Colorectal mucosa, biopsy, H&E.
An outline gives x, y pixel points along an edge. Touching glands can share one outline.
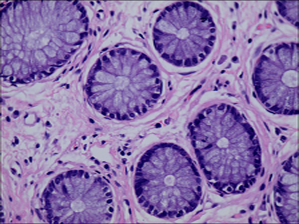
Glands:
(76, 0) (11, 0) (0, 10) (0, 79) (34, 81) (68, 60) (87, 35) (87, 18)
(43, 191) (49, 223) (109, 223) (111, 192) (96, 173) (68, 171) (58, 175)
(105, 51) (88, 73) (86, 93) (102, 113) (130, 119) (156, 101) (160, 75) (141, 52) (127, 48)
(161, 143) (151, 147) (141, 157) (134, 186) (138, 203) (145, 211) (155, 216) (175, 217) (196, 206) (200, 196) (200, 178) (184, 150) (171, 143)
(178, 0) (160, 12) (153, 36) (164, 59) (177, 66) (192, 66) (209, 53) (215, 37) (214, 25) (203, 7) (191, 0)
(213, 105) (192, 123) (191, 143) (200, 167) (223, 193) (240, 193) (254, 181) (260, 168) (256, 135) (233, 107)
(283, 43) (269, 48) (257, 60) (255, 89) (271, 111) (298, 113) (298, 43)
(298, 152) (285, 162) (284, 172) (274, 185) (281, 223) (298, 223)
Findings: bland colorectal crypts without dysplasia.